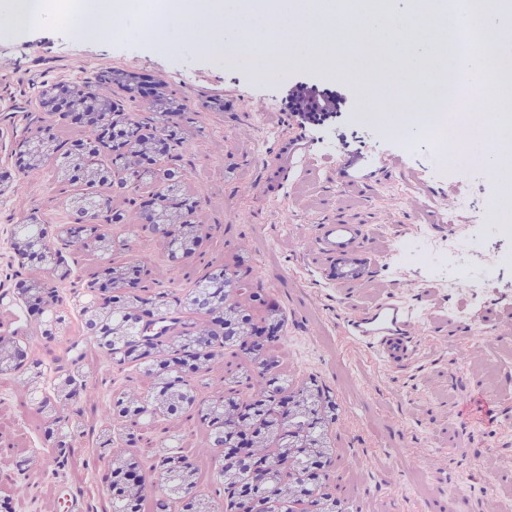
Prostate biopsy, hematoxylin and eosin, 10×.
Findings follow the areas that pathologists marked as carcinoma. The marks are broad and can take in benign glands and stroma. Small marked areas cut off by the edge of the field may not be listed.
Adenocarcinoma, Gleason pattern 4 in about 60% of the tissue.
Cribriform pattern: absent.